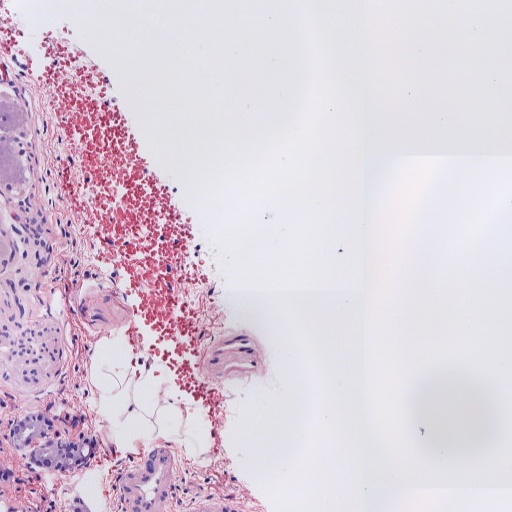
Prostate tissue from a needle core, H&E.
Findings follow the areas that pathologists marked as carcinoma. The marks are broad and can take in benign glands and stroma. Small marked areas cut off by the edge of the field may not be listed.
Adenocarcinoma of the prostate, Gleason pattern 3 in about 10% of the tissue.